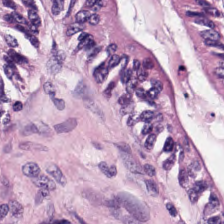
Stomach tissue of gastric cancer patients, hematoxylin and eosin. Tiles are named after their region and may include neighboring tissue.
Tumor epithelium.